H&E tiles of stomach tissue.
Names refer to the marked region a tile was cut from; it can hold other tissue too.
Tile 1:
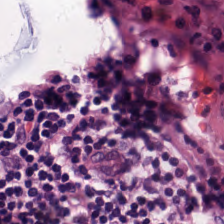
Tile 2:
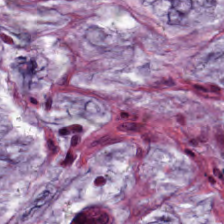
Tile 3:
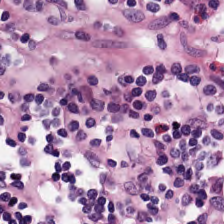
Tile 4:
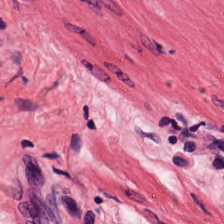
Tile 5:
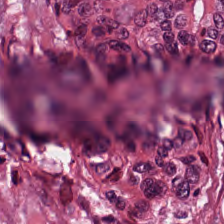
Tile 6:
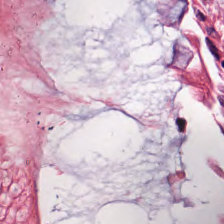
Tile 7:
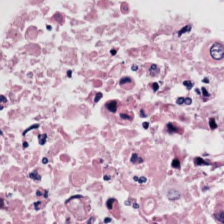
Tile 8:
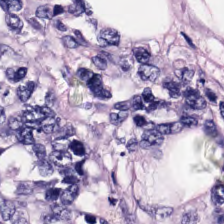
Tile 1: lymphocyte aggregate.
Tile 2: mucin.
Tile 3: lymphocyte aggregate.
Tile 4: smooth muscle.
Tile 5: tumor epithelium.
Tile 6: mucin.
Tile 7: debris.
Tile 8: tumor epithelium.